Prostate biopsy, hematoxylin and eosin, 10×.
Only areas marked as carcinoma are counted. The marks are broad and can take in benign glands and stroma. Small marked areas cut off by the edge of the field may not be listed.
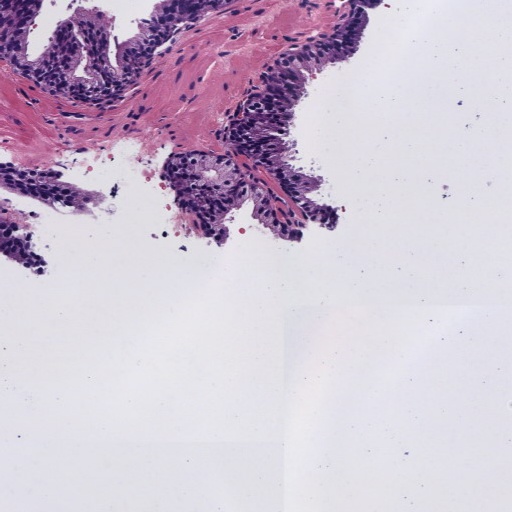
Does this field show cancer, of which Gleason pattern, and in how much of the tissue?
Benign prostatic tissue; no carcinoma.